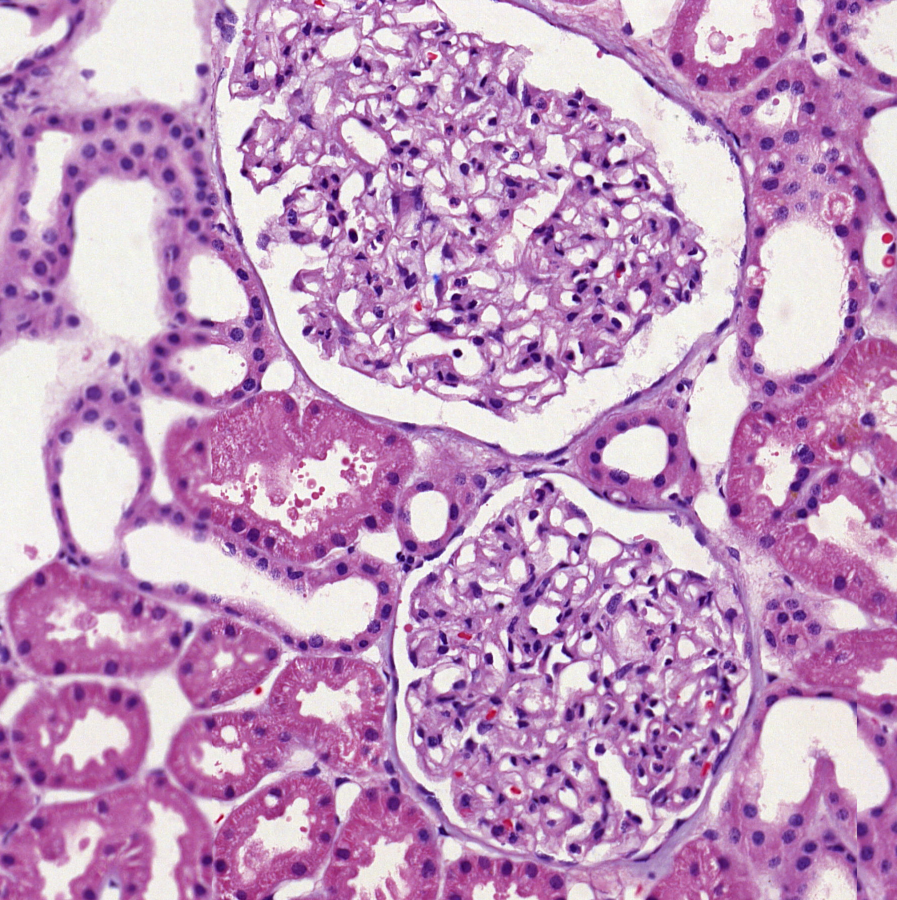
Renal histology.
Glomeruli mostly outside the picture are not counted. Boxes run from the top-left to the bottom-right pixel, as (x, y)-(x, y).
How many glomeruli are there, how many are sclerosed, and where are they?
2 glomeruli, none sclerotic.
Non-sclerosed:
- (192, 0)-(775, 474) (cut by the edge)
- (379, 477)-(764, 870)